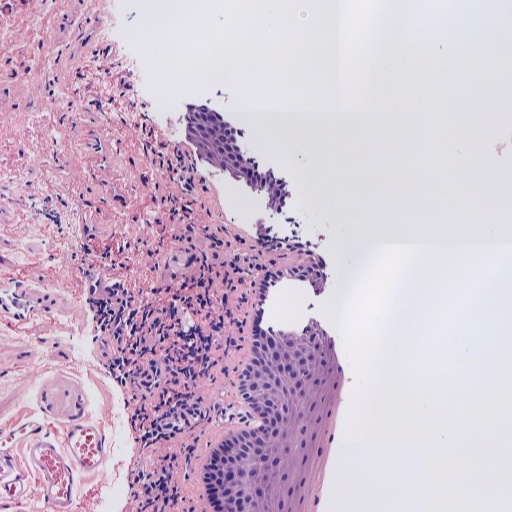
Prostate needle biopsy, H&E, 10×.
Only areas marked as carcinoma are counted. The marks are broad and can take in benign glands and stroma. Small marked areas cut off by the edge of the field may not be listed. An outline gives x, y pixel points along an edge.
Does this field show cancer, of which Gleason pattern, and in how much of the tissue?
Benign prostatic tissue; no carcinoma.